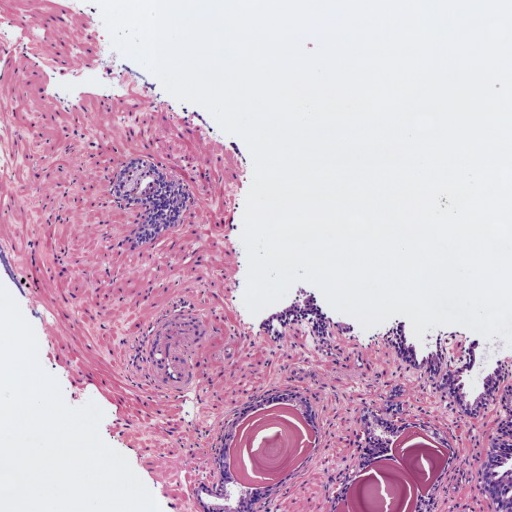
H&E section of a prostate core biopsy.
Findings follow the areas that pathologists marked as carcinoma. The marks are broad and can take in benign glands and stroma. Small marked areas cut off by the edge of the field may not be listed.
Benign prostatic tissue; no carcinoma.